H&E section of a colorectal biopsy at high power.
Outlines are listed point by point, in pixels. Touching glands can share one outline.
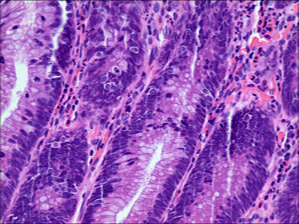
Epithelium:
3,0 0,3 0,223 67,223 74,213 75,185 82,180 87,162 83,127 53,135 40,154 39,163 22,184 11,215 6,217 4,211 17,175 29,159 29,148 46,125 60,94 62,76 57,69 68,65 74,38 71,1
135,0 93,0 94,10 88,20 90,69 83,87 83,99 100,106 114,103 127,90 134,67 143,57 136,36 141,9
226,0 195,0 195,12 182,15 131,123 107,152 83,223 158,223 224,83
267,118 243,108 229,125 214,130 164,223 235,223 267,176 275,138
298,165 287,176 286,188 277,201 282,223 298,223
298,31 293,34 283,56 282,102 293,113 298,112
Impression: low-grade dysplasia (intraepithelial neoplasia).